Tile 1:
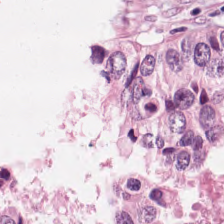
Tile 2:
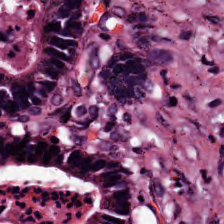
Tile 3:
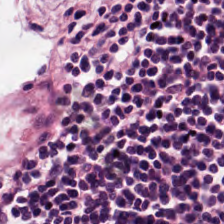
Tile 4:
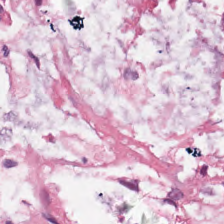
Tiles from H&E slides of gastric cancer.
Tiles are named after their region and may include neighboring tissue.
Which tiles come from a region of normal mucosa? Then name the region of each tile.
None of them.
Tile 1: tumor epithelium.
Tile 2: tumor epithelium.
Tile 3: lymphocyte aggregate.
Tile 4: mucus.